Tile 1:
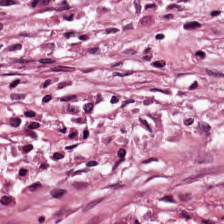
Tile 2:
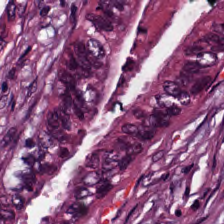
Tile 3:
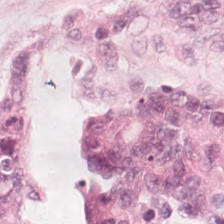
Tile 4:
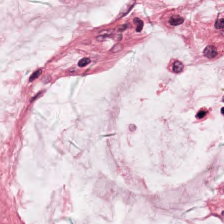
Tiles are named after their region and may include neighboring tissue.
Stomach tissue of gastric cancer patients, hematoxylin and eosin.
Tile 1: stroma.
Tile 2: tumor epithelium.
Tile 3: tumor epithelium.
Tile 4: mucin.